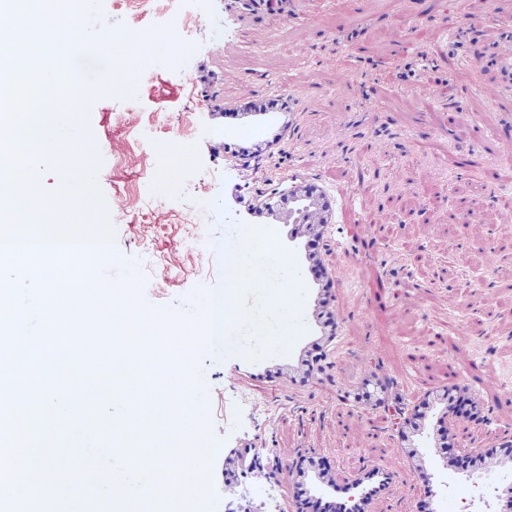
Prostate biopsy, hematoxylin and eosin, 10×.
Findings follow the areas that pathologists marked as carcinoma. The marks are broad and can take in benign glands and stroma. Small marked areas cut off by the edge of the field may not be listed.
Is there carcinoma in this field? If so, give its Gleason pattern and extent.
No carcinoma. Benign prostate.